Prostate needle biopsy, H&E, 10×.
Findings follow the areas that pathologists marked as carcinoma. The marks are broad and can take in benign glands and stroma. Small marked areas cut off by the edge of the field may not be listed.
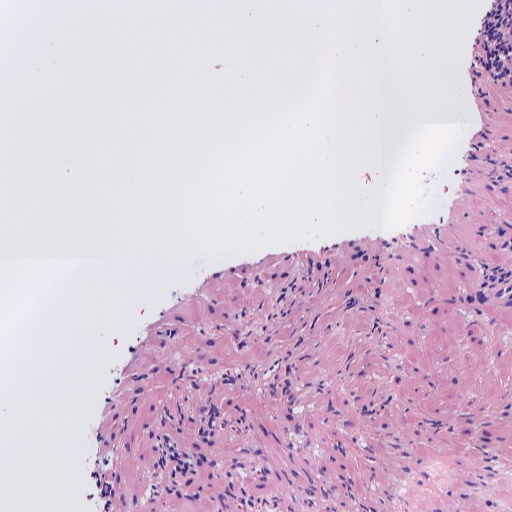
No carcinoma. Benign prostate.